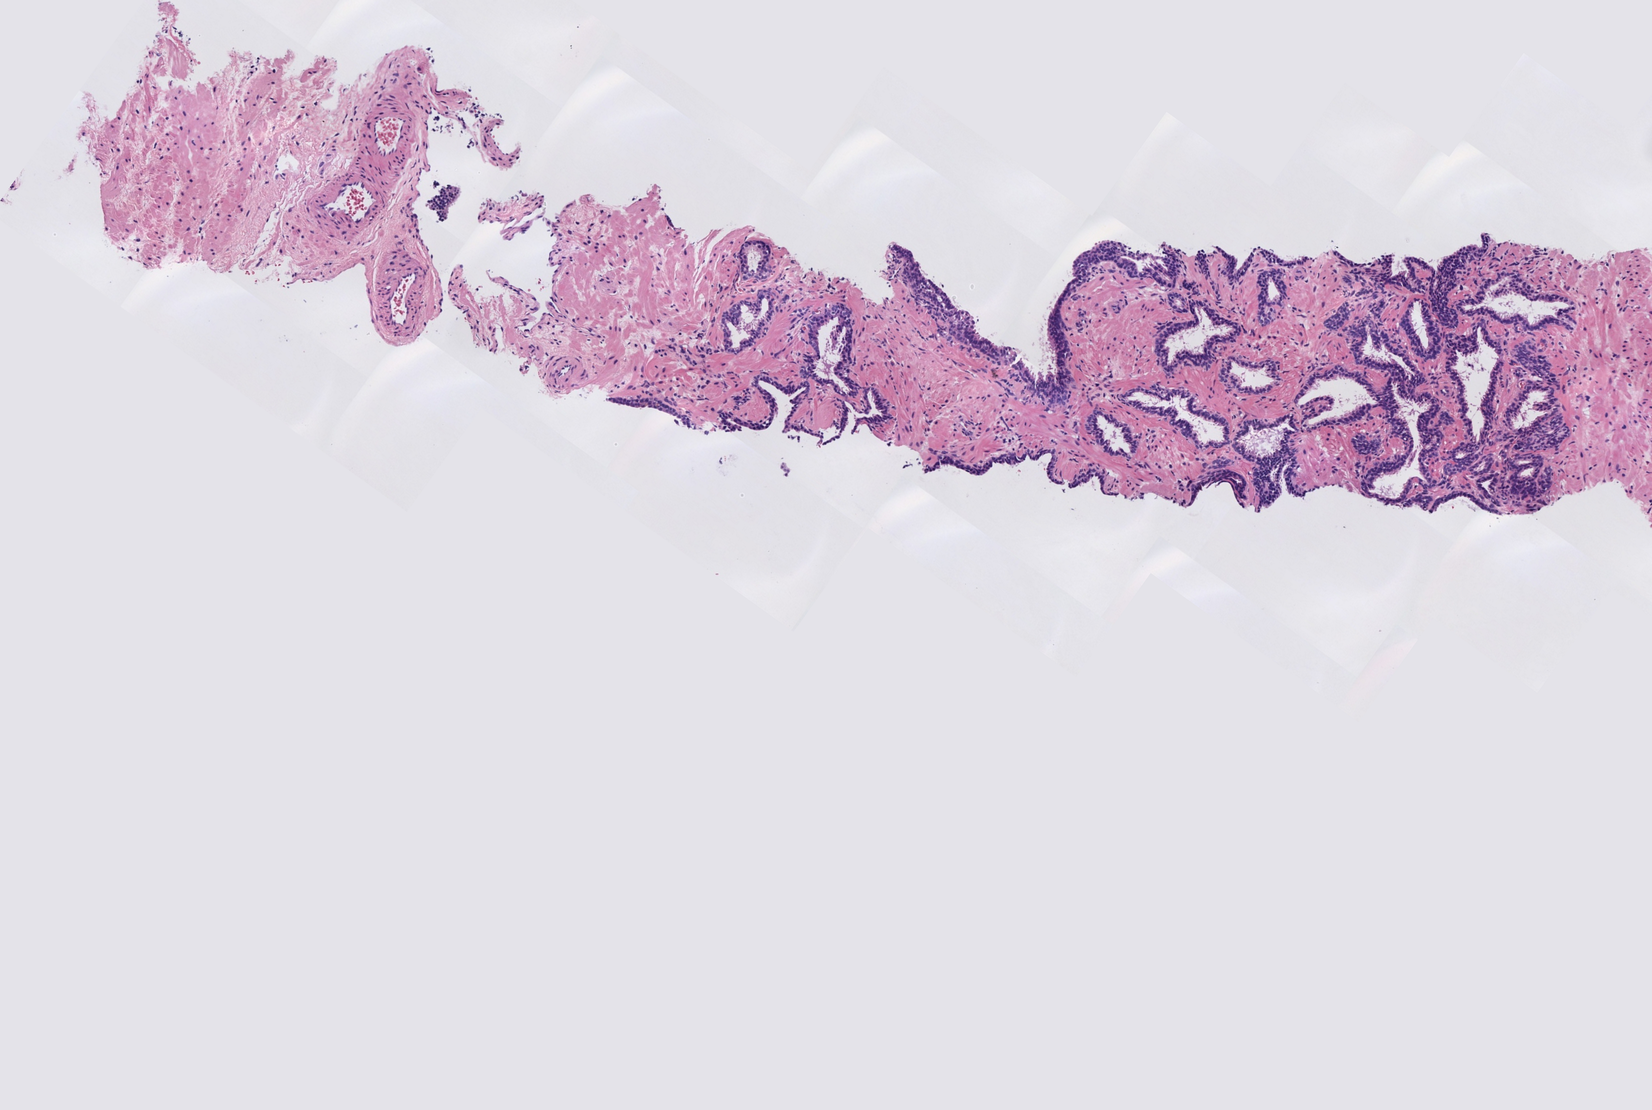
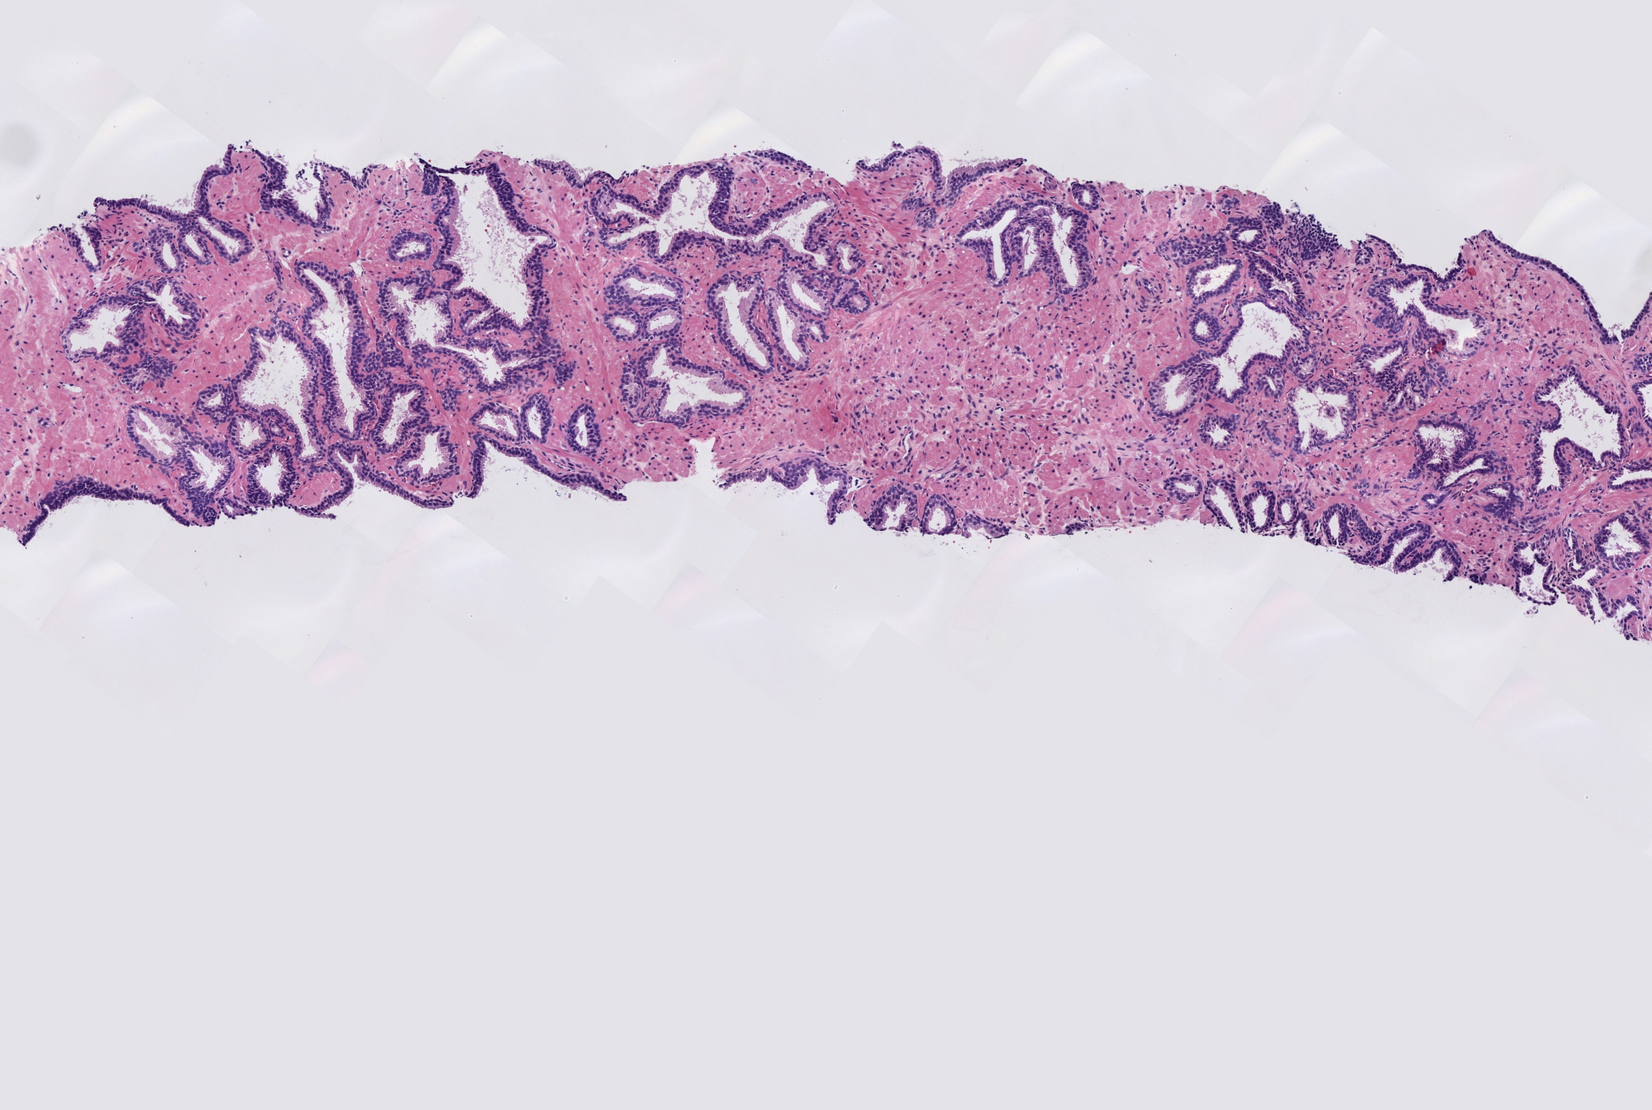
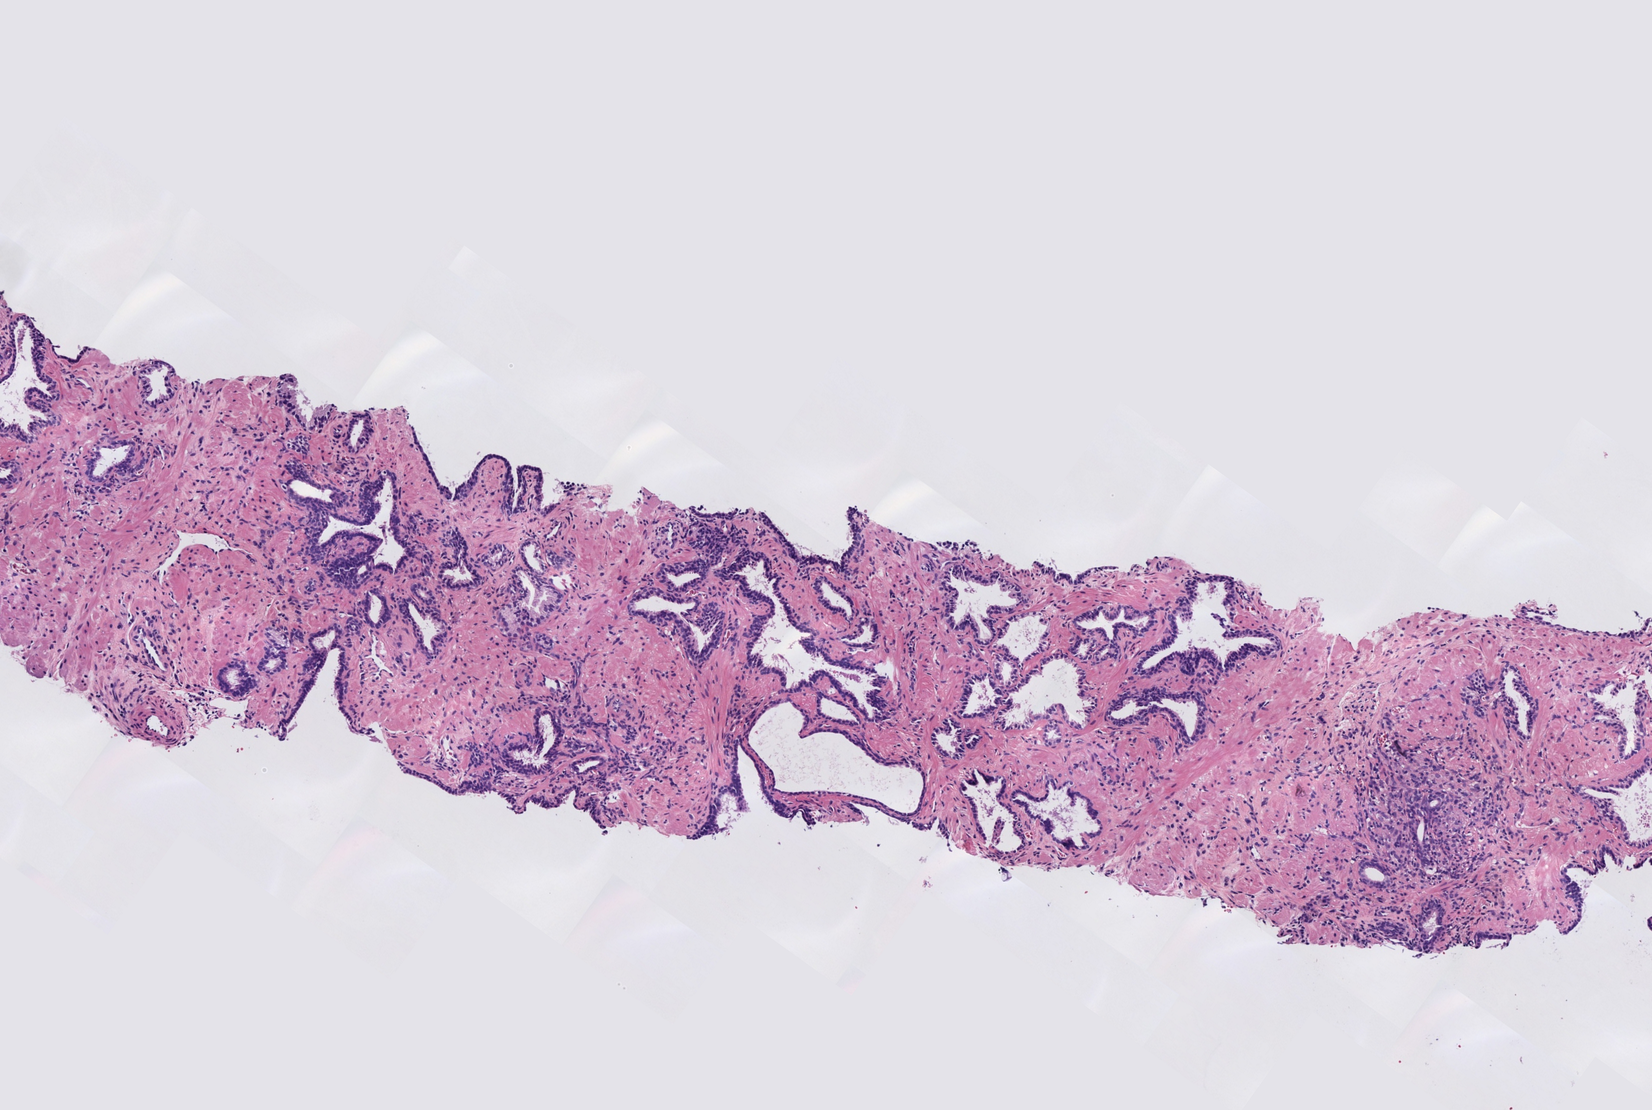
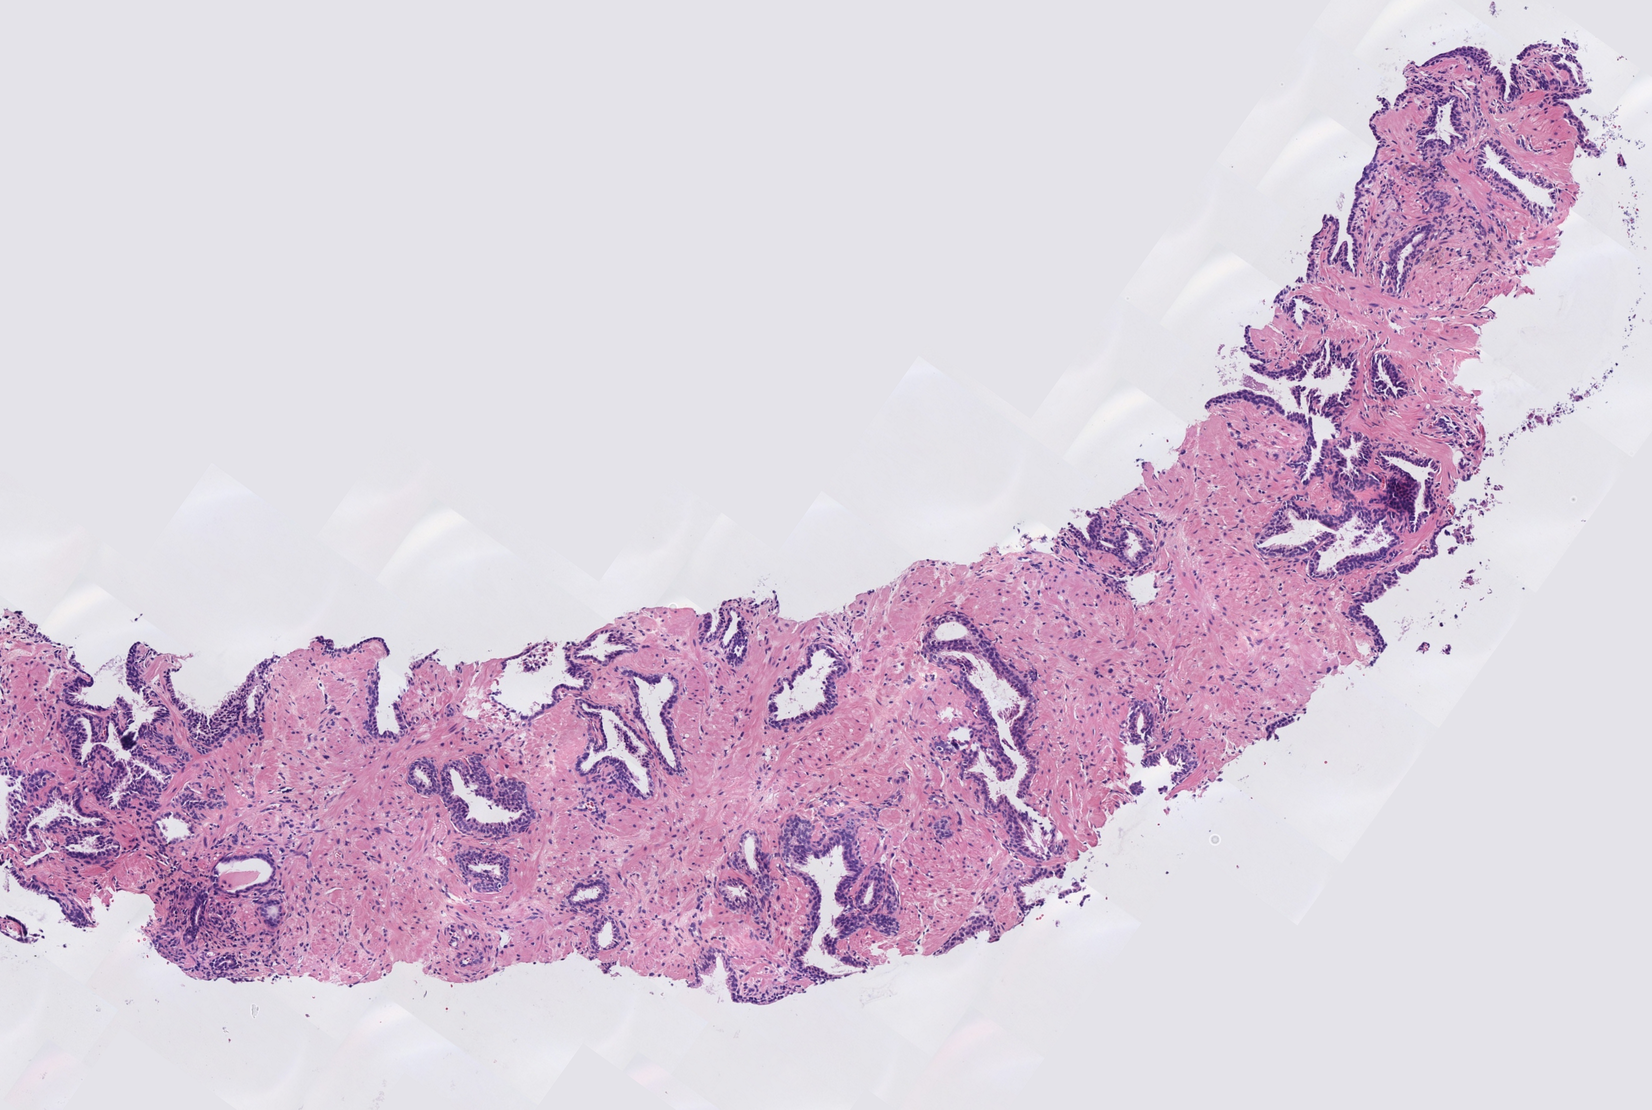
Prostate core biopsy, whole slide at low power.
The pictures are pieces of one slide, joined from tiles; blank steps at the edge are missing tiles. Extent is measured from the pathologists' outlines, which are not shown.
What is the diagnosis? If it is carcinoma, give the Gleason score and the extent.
Diagnosis: benign prostatic tissue, negative for malignancy.